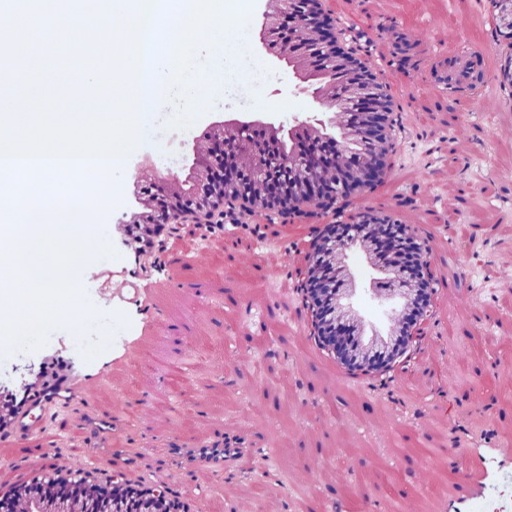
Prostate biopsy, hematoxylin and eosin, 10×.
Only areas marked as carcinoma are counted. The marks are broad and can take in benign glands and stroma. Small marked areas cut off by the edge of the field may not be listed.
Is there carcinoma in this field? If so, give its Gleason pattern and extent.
No carcinoma. Benign prostate.